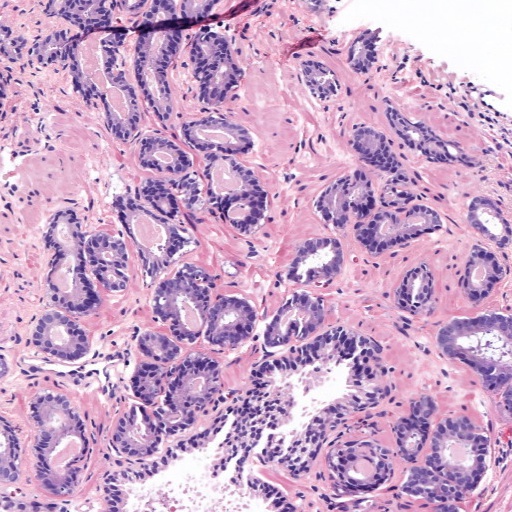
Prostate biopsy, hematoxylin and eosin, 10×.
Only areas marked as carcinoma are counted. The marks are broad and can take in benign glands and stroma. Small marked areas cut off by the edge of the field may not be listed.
Diagnosis: prostatic adenocarcinoma
Gleason pattern 3: about 30% of the tissue